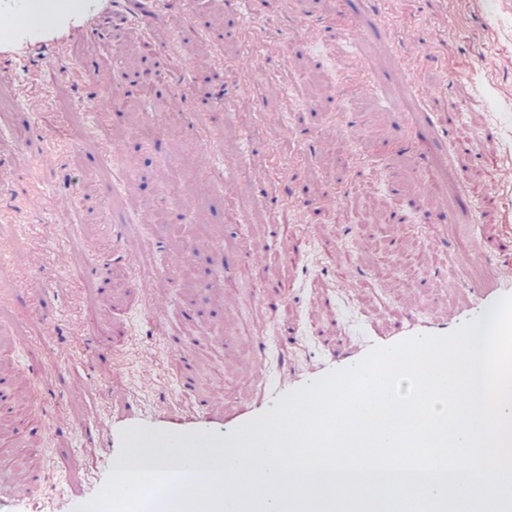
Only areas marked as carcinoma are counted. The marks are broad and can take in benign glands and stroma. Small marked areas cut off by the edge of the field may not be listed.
H&E section of a prostate core biopsy.
No carcinoma. Benign prostate.